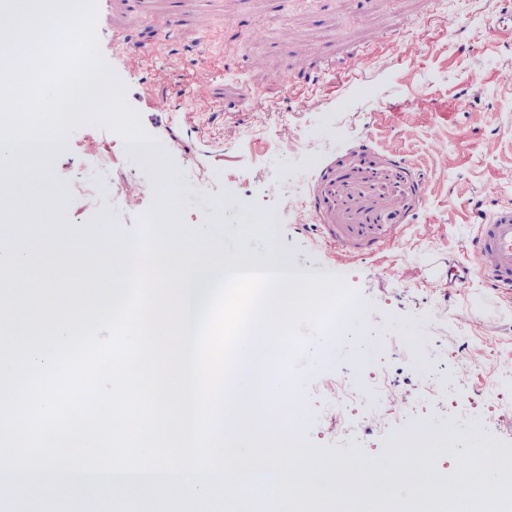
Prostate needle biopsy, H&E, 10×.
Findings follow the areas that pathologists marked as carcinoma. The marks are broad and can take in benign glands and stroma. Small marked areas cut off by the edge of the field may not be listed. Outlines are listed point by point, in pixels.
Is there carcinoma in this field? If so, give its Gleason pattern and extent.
No carcinoma. Benign prostate.